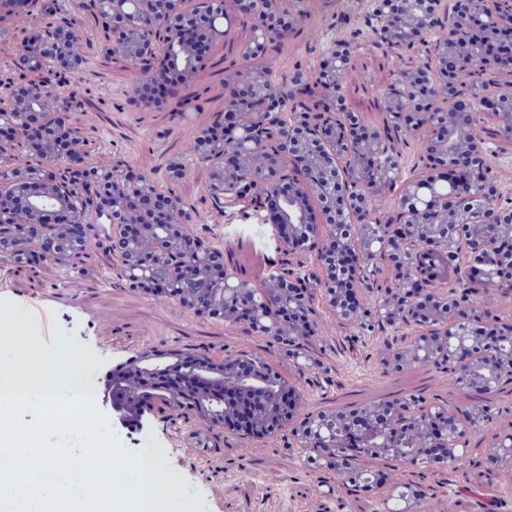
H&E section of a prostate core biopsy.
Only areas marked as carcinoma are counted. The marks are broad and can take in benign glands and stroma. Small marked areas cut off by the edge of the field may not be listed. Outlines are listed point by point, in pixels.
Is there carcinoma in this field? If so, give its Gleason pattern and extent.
Yes: adenocarcinoma, Gleason patterns 4 and 3.
Pattern 4 in about 85% and pattern 3 in under 5% of the tissue.
Cribriform glands are present.
Pattern 4:
(0, 0) (2, 124) (79, 177) (113, 268) (300, 365) (306, 468) (404, 511) (511, 479) (511, 0)
(108, 372) (108, 393) (121, 406) (147, 414) (221, 420) (228, 425) (220, 428) (244, 440) (244, 435) (253, 439) (280, 435) (302, 408) (297, 389) (272, 364) (254, 357) (222, 358) (181, 342) (134, 348)
Pattern 3:
(0, 188) (0, 218) (16, 218) (43, 230) (74, 231) (82, 219) (80, 198) (63, 183) (27, 182)